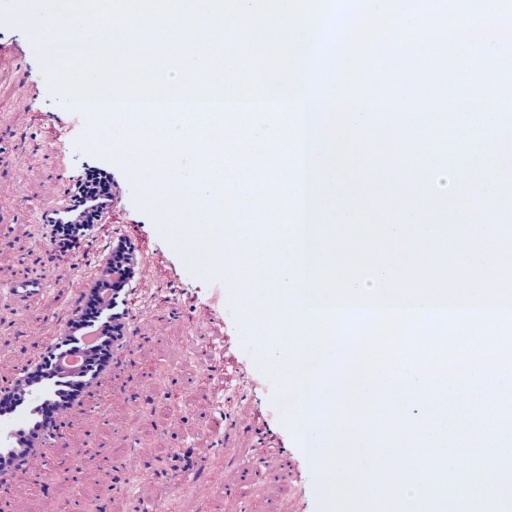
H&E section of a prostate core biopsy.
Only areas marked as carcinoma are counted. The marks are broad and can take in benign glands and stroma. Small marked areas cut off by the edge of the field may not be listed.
Benign prostatic tissue; no carcinoma.